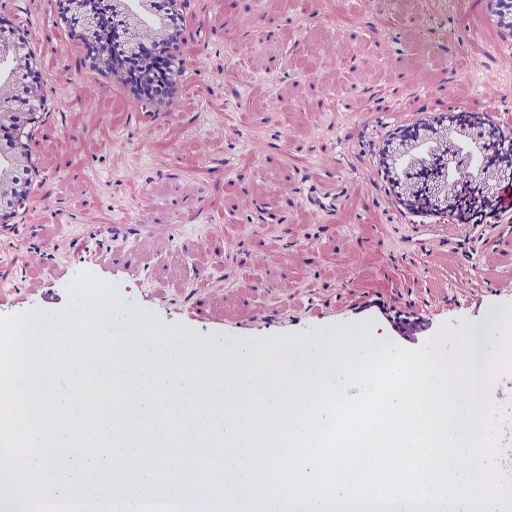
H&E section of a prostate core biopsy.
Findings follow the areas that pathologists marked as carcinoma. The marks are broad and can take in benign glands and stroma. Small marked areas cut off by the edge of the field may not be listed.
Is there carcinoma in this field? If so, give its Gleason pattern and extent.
No carcinoma. Benign prostate.